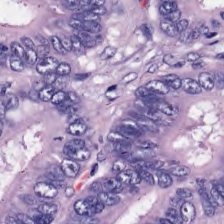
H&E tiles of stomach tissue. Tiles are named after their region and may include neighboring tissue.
Tissue class: tumor epithelium.
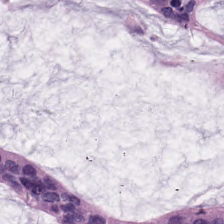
Tissue class: mucus.
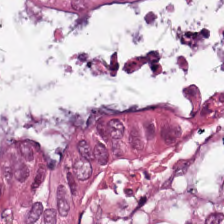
Tissue class: tumor epithelium.
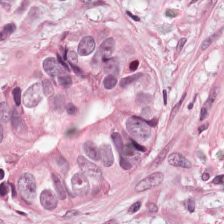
Tissue class: tumor epithelium.
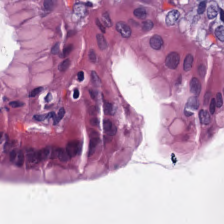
Tissue class: normal mucosa.
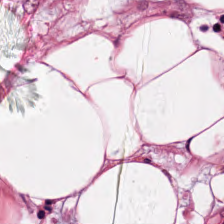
Tissue class: adipose tissue.
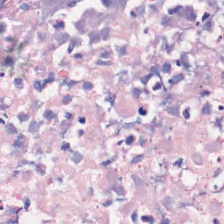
Tissue class: debris.
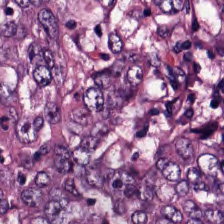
Tissue class: tumor epithelium.